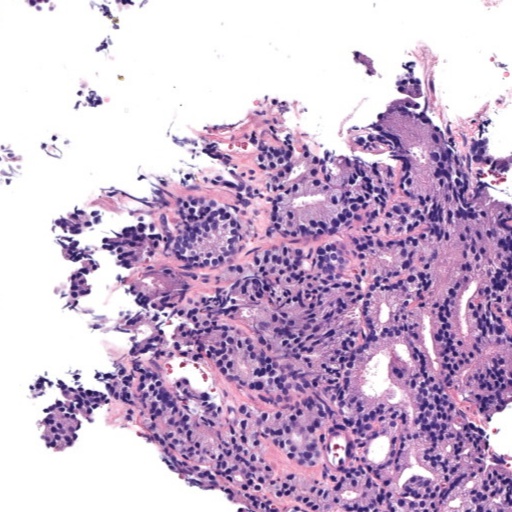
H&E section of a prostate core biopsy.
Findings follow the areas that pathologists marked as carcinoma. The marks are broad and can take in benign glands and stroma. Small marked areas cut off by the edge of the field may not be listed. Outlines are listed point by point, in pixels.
Diagnosis: adenocarcinoma of the prostate
Gleason pattern 4: about 65% of the tissue
Pattern 4:
(420, 112) (378, 115) (386, 171) (261, 142) (270, 229) (244, 240) (233, 210) (183, 198) (180, 265) (132, 278) (183, 318) (179, 355) (248, 400) (217, 475) (266, 511) (511, 511) (488, 433) (511, 395) (511, 224) (475, 208) (461, 147)